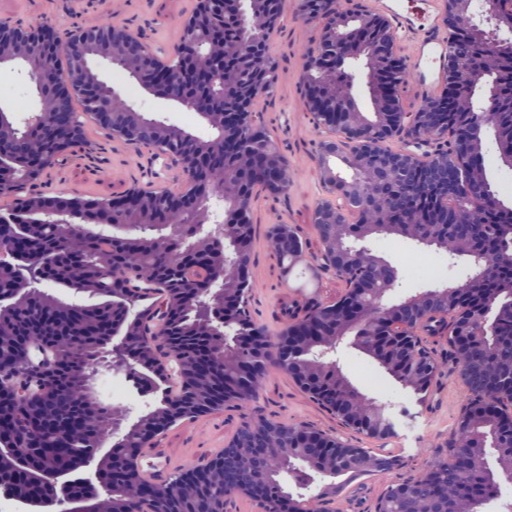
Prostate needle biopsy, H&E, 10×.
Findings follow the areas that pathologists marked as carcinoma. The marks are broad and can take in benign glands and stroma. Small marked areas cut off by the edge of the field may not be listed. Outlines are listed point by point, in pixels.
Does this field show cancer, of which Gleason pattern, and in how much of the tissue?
Yes: adenocarcinoma, Gleason pattern 4.
Pattern 4 in about 90% of the tissue.
Cribriform pattern: absent.
Pattern 4:
0,20 0,66 23,64 35,96 21,117 0,104 1,495 227,511 233,490 275,504 261,511 320,511 422,450 439,360 404,331 463,312 448,348 483,400 377,511 511,511 511,431 489,406 511,426 511,200 487,164 511,173 511,0 446,1 442,94 400,124 403,58 381,13 298,0 291,31 318,32 292,90 324,131 295,141 317,169 321,260 270,221 285,293 264,323 253,200 289,183 289,157 245,118 280,77 268,48 284,0 201,0 174,65 67,22 71,0 41,0 57,9 44,24